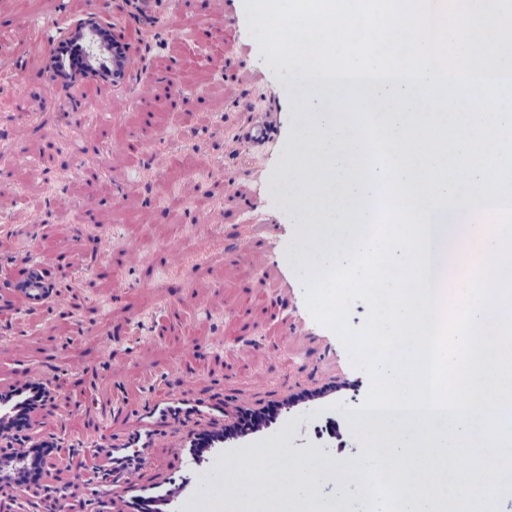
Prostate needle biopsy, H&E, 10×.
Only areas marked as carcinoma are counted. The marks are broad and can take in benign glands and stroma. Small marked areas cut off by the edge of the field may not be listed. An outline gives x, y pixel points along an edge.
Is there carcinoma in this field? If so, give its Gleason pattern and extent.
No carcinoma. Benign prostate.